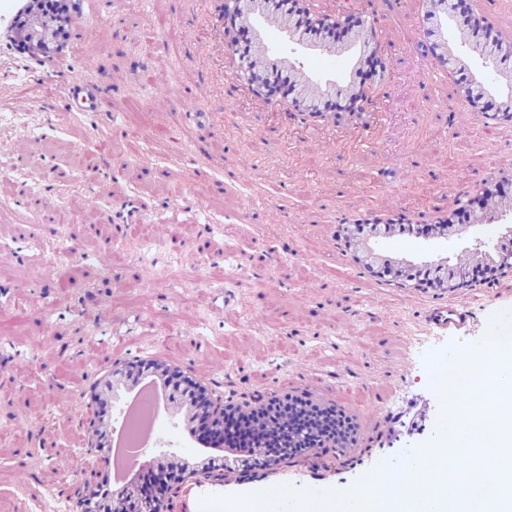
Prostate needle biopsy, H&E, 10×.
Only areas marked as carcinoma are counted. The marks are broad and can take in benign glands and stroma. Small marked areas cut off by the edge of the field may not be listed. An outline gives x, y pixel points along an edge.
No carcinoma. Benign prostate.